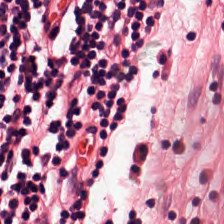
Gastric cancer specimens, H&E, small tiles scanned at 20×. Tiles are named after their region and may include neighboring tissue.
Tissue type: lymphocyte aggregate.
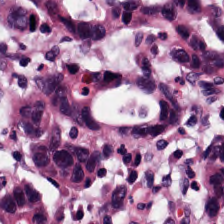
Tissue type: tumor epithelium.
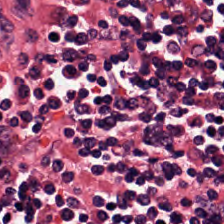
Tissue type: lymphocyte aggregate.
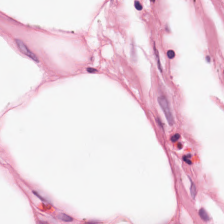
Tissue type: adipose tissue.
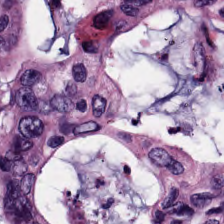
Tissue type: tumor epithelium.
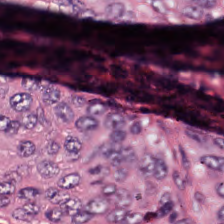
Tissue type: tumor epithelium.